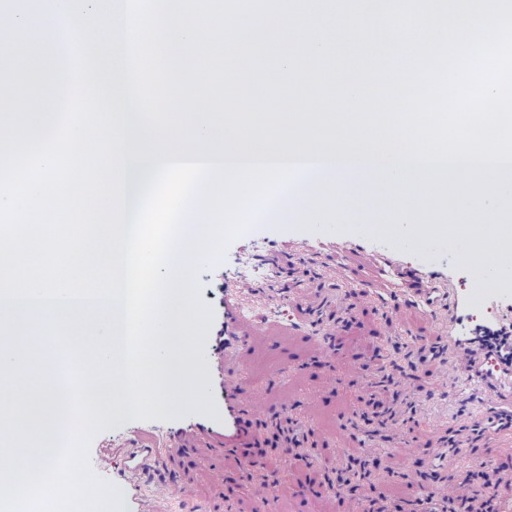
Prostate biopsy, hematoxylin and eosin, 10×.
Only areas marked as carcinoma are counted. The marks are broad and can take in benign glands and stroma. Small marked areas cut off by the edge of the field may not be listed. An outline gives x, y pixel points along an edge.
No carcinoma. Benign prostate.